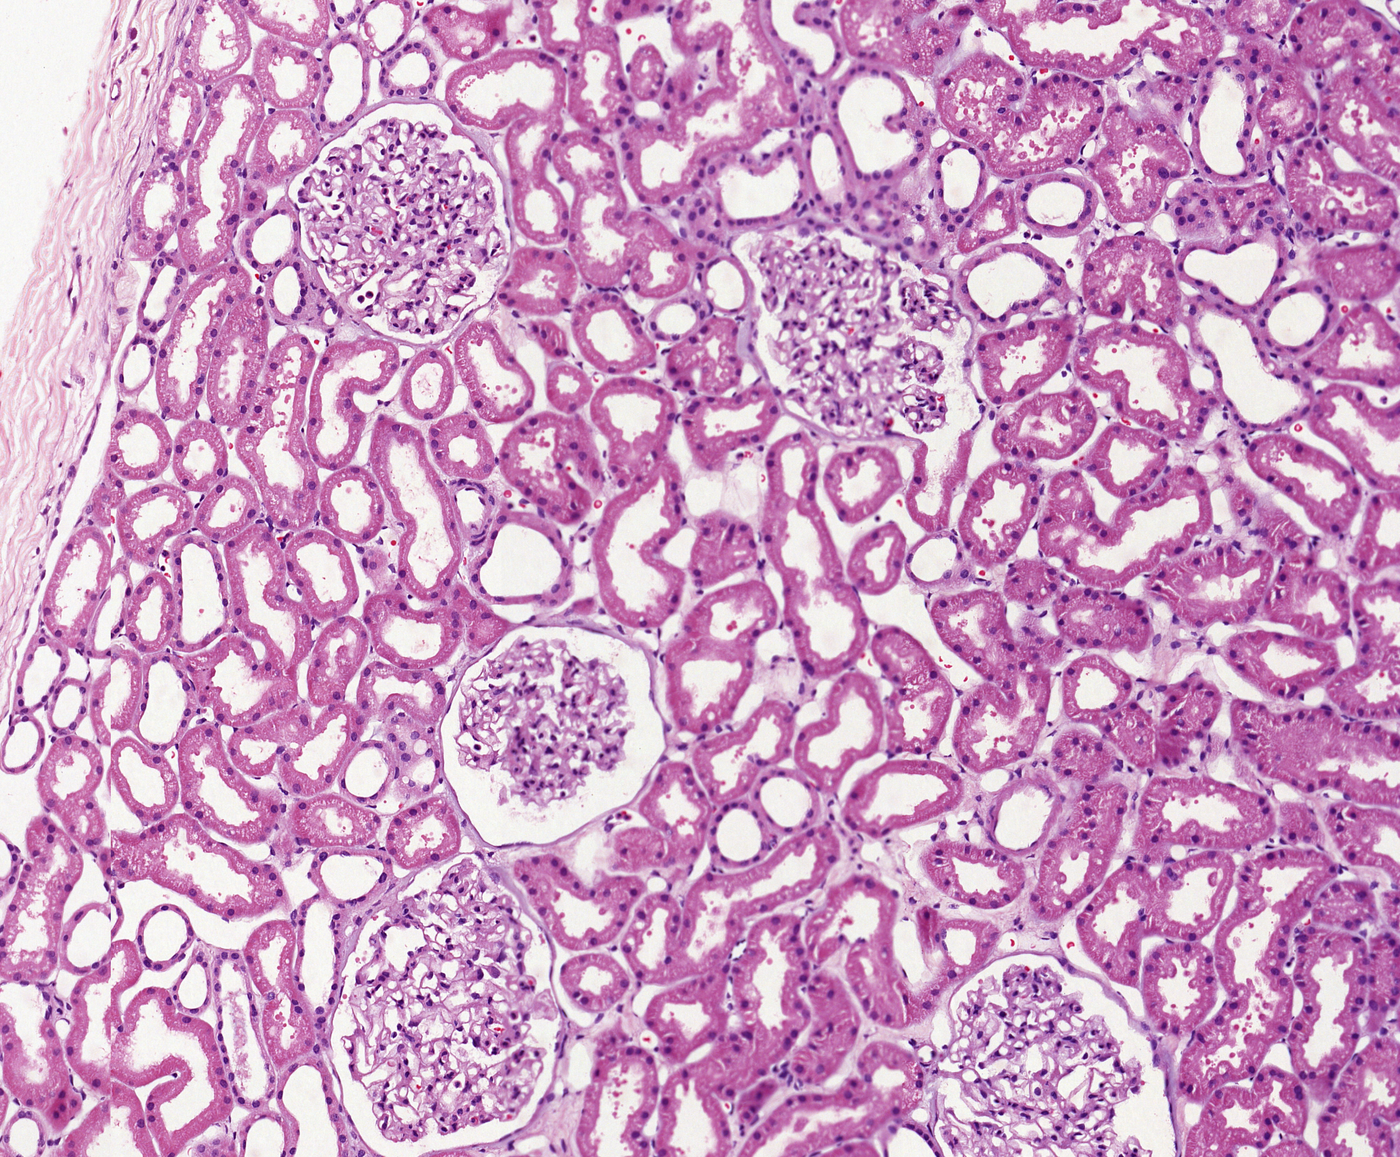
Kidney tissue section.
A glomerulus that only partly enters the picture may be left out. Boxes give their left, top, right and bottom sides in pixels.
5 glomeruli, none sclerosed.
Normal:
- left=289, top=93, right=510, bottom=348
- left=334, top=854, right=573, bottom=1156
- left=439, top=621, right=670, bottom=847
- left=746, top=219, right=988, bottom=458
- left=907, top=949, right=1182, bottom=1156 (cut by the edge)